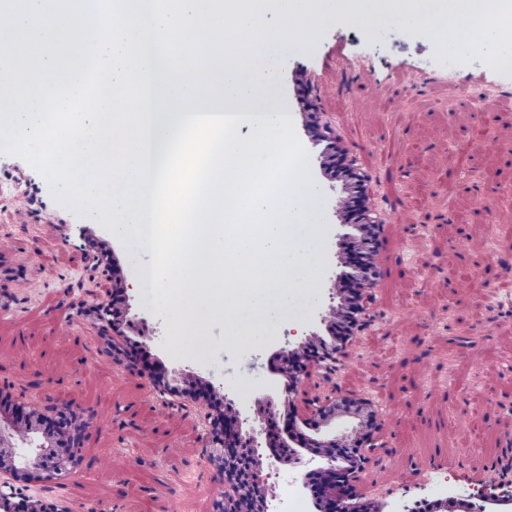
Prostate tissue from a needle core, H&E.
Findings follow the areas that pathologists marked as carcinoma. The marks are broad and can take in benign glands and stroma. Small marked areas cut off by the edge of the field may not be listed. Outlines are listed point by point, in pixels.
Benign prostatic tissue; no carcinoma.